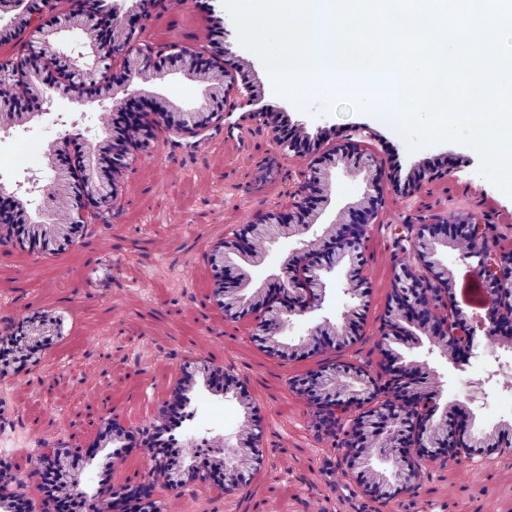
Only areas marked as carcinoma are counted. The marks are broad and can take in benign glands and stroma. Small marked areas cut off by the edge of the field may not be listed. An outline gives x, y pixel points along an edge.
Prostate tissue from a needle core, H&E.
Benign prostatic tissue; no carcinoma.